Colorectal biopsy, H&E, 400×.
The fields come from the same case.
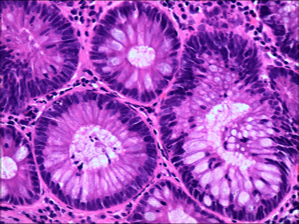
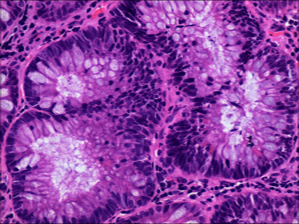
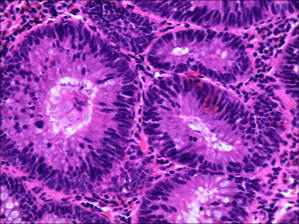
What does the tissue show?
Low-grade intraepithelial neoplasia.